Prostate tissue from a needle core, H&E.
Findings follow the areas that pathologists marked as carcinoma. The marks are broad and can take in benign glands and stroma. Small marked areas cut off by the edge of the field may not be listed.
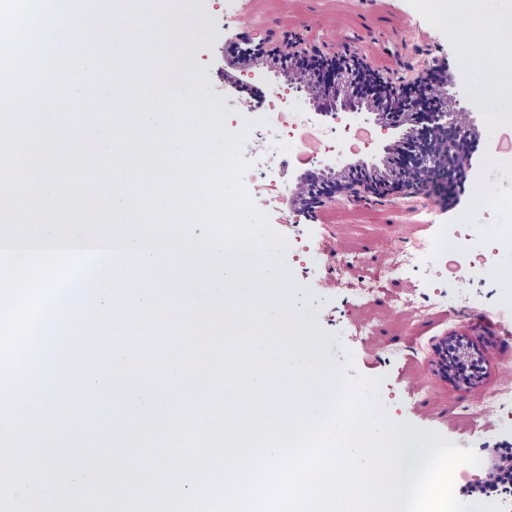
Benign prostatic tissue; no carcinoma.